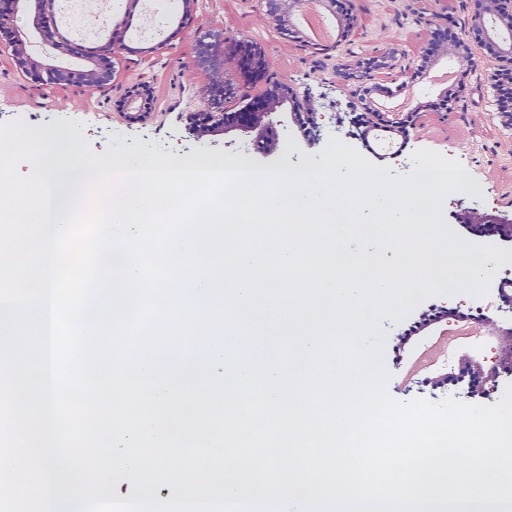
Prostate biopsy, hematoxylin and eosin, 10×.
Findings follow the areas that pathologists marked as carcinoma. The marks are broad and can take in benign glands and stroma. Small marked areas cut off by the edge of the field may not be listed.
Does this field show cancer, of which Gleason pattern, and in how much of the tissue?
Yes: adenocarcinoma, Gleason pattern 3.
Pattern 3 in about 85% of the tissue.